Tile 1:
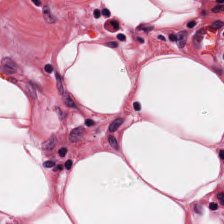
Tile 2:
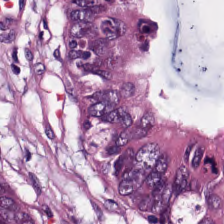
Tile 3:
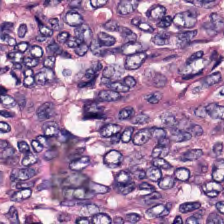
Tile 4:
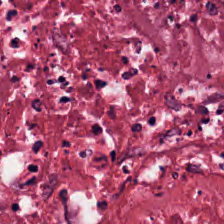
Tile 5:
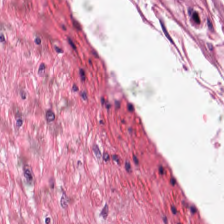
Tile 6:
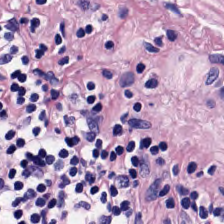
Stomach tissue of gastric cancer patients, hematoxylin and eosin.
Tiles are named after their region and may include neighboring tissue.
Tile 1: adipose tissue.
Tile 2: tumor epithelium.
Tile 3: tumor epithelium.
Tile 4: debris.
Tile 5: smooth muscle.
Tile 6: lymphocyte aggregate.